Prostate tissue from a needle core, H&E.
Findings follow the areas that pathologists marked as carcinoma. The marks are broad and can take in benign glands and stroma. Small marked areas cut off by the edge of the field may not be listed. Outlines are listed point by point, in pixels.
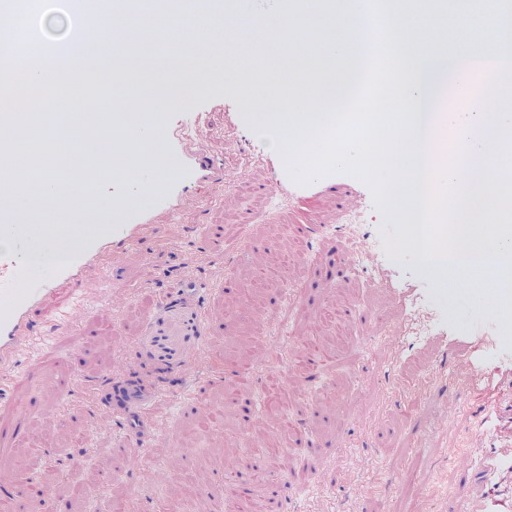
Benign prostatic tissue; no carcinoma.